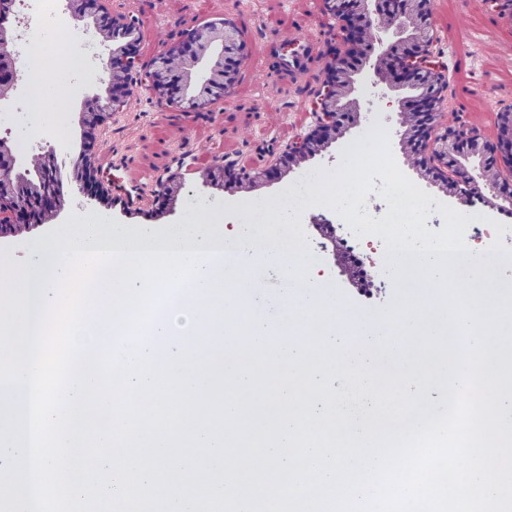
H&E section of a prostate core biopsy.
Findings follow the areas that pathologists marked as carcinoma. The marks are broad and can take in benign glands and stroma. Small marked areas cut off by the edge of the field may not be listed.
Benign prostatic tissue; no carcinoma.